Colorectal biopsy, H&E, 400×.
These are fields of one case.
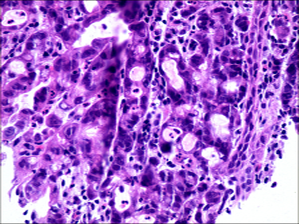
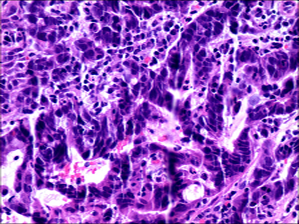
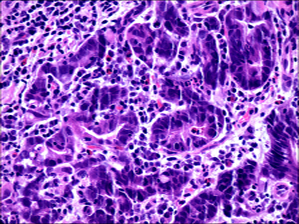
Impression: colorectal adenocarcinoma.